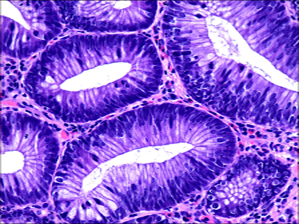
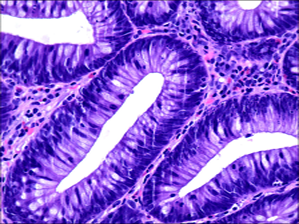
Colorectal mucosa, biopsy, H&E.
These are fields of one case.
Diagnosis: low-grade intraepithelial neoplasia.